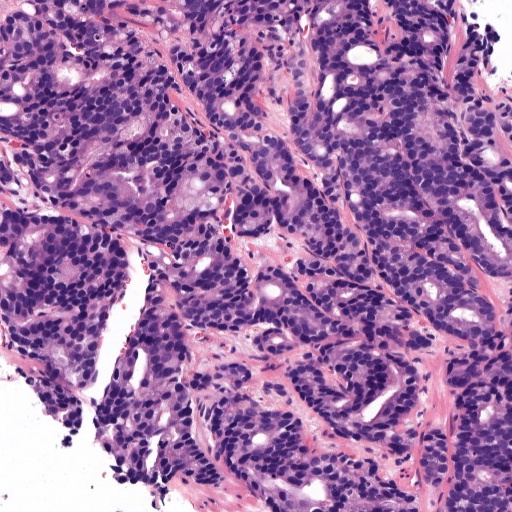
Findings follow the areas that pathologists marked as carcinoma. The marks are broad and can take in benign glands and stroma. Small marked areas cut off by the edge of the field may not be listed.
Prostate needle biopsy, H&E, 10×.
Adenocarcinoma of the prostate, Gleason pattern 4 in about 55% of the tissue.
Cribriform pattern: absent.